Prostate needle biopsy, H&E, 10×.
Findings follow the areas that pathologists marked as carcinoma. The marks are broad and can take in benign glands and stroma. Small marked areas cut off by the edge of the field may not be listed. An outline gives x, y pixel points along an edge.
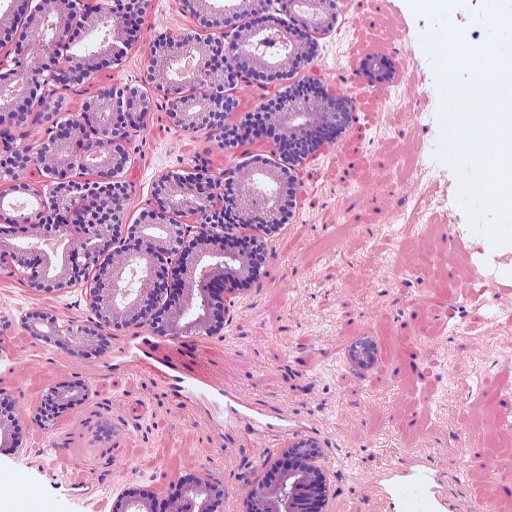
Adenocarcinoma, Gleason pattern 3 in about 60% of the tissue.
Pattern 3:
385,0 0,4 1,452 103,424 253,318 372,149
223,498 215,485 187,479 176,485 173,497 163,504 144,492 128,492 115,500 111,511 220,511
318,442 309,436 296,436 275,450 248,480 242,511 316,511 327,485